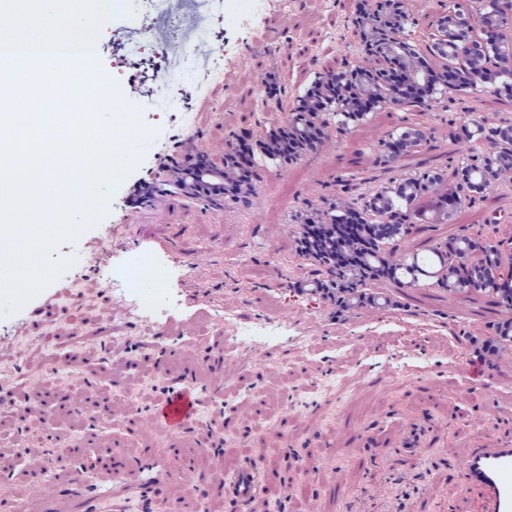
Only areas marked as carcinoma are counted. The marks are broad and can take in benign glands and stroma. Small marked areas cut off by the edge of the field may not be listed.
Prostate biopsy, hematoxylin and eosin, 10×.
Diagnosis: adenocarcinoma of the prostate
Gleason pattern 4: about 25% of the tissue
No cribriform glands.